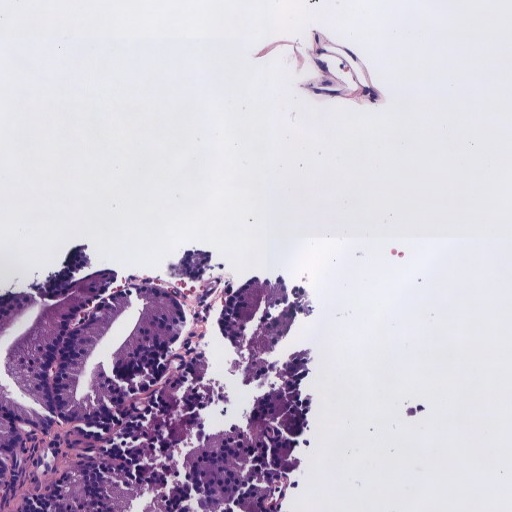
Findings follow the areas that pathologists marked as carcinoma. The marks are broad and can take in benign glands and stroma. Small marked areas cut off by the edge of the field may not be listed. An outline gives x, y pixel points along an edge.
Prostate tissue from a needle core, H&E.
Diagnosis: adenocarcinoma of the prostate
Gleason pattern 4: about 55% of the tissue
Cribriform glands are present.
Pattern 4:
183,294 114,269 0,291 0,511 121,511 154,496 191,339